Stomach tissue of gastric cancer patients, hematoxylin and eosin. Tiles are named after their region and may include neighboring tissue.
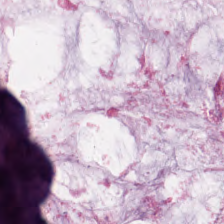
Mucin.
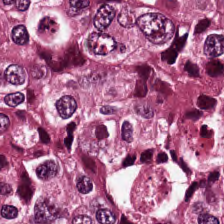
Tumor epithelium.
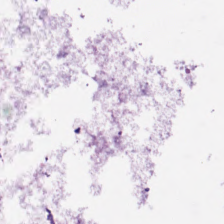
Mucin.
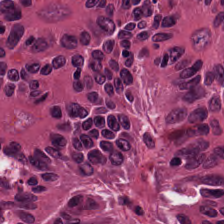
Tumor epithelium.
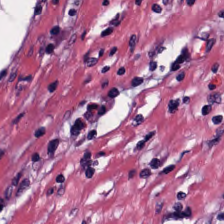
Stroma.
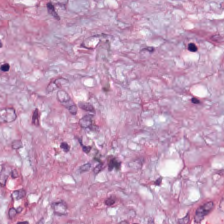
Stroma.